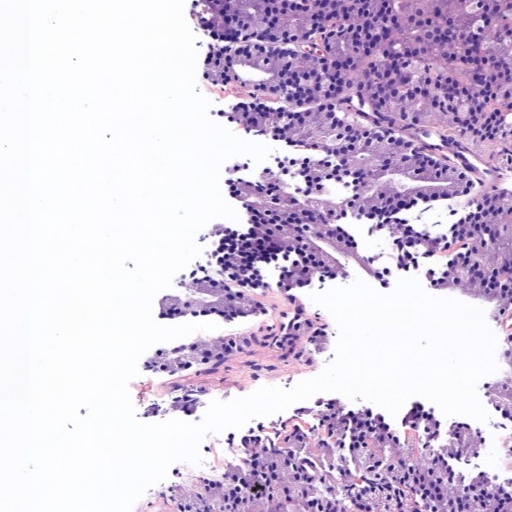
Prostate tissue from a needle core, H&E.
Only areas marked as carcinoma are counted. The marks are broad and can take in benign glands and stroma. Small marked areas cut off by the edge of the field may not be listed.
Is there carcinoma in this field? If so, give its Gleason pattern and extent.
Yes: adenocarcinoma of the prostate, Gleason pattern 4.
Pattern 4 in about 30% of the tissue.
There is a cribriform component.